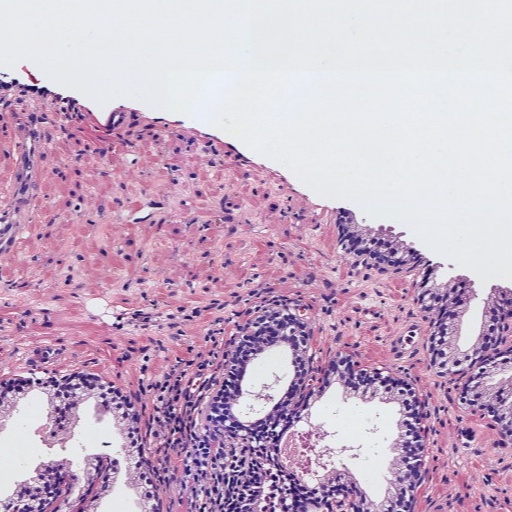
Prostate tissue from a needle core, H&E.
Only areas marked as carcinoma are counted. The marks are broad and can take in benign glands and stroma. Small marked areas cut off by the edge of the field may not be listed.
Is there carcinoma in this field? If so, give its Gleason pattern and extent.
No carcinoma. Benign prostate.